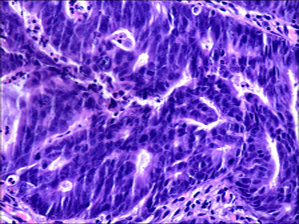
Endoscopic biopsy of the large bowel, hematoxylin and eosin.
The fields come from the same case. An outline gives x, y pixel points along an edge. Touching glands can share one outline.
Tumor epithelium in the picture above:
0,0 0,76 26,79 0,179 16,174 34,211 133,223 225,173 263,223 298,223 286,72 298,79 298,47 181,0 90,0 80,21 64,0 23,0 77,67 35,47
232,0 246,9 269,13 298,25 298,0
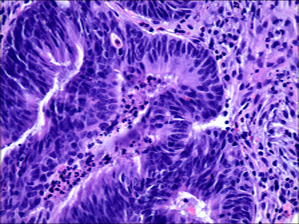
Tumor epithelium in the picture above:
20,12 0,57 0,223 251,222 231,135 185,134 220,109 205,49 122,31 101,0
119,0 124,7 149,17 154,23 186,18 186,13 195,5 193,0
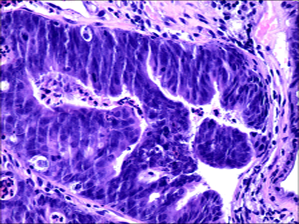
Tumor epithelium in the picture above:
0,13 0,138 72,192 145,223 220,223 213,190 179,210 182,185 199,179 187,174 196,169 189,151 212,166 241,167 264,144 266,89 241,54
0,175 0,223 94,223 92,217 72,213 63,202 44,197 11,172
Diagnosis: adenocarcinoma.